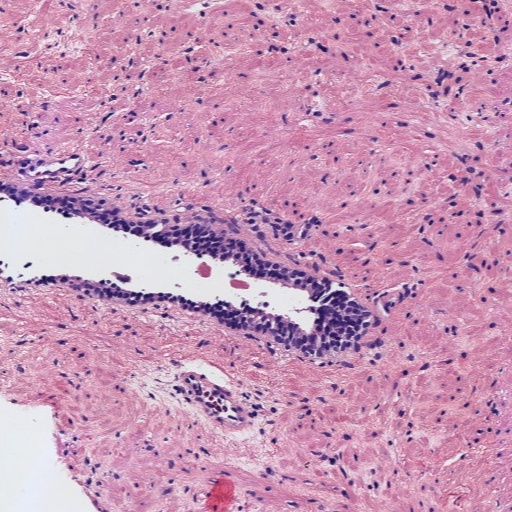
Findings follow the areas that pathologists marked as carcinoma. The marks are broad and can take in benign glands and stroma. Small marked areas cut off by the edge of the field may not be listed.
Prostate tissue from a needle core, H&E.
Benign prostatic tissue; no carcinoma.